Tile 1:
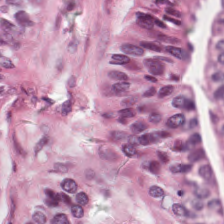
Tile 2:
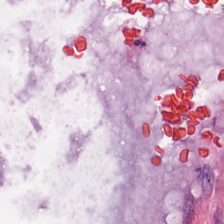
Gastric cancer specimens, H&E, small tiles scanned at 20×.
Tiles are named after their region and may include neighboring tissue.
Tile 1: tumor epithelium.
Tile 2: mucin.